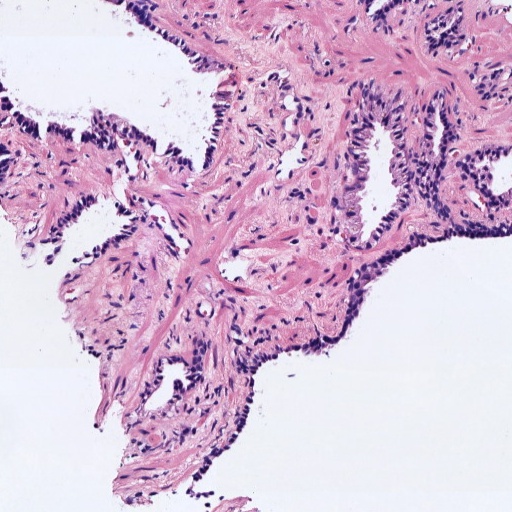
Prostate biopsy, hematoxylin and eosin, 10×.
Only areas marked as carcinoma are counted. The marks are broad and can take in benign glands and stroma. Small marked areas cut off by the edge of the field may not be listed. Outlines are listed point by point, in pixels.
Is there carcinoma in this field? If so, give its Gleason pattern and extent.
No carcinoma. Benign prostate.